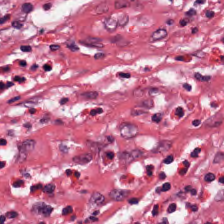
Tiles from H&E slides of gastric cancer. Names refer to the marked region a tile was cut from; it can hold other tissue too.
Tissue class: stroma.
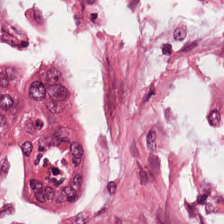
Tissue class: tumor epithelium.
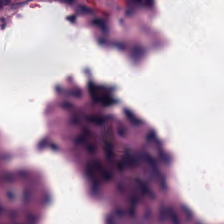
Tissue class: tumor epithelium.
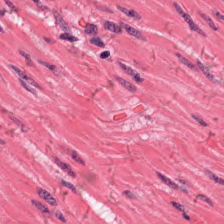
Tissue class: smooth muscle.
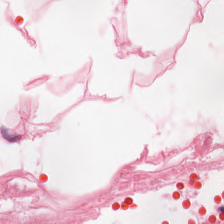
Tissue class: adipose tissue.
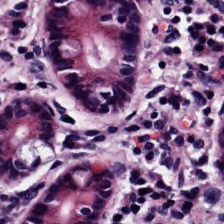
Tissue class: normal gastric mucosa.